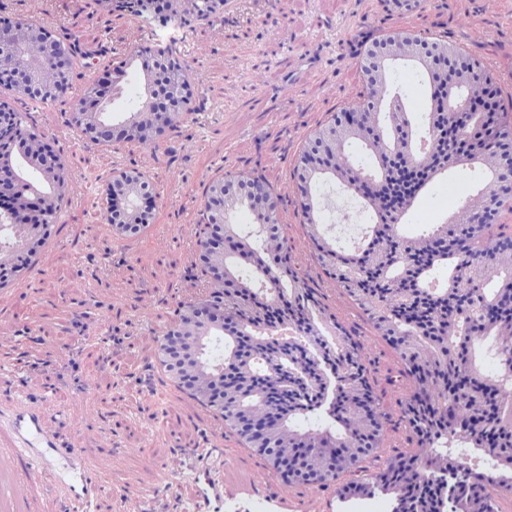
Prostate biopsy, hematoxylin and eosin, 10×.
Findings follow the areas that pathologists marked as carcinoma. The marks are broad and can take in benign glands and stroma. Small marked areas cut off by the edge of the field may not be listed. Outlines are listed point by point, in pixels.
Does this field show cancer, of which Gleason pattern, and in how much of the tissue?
Yes: adenocarcinoma of the prostate, Gleason pattern 4.
Pattern 4 in about 65% of the tissue.
No cribriform glands.
Pattern 4:
0,0 0,287 76,197 135,247 159,191 214,176 198,203 202,256 164,303 164,355 188,400 320,496 498,511 487,480 511,479 511,48 439,30 434,0 369,0 380,64 359,99 310,121 279,163 169,159 167,131 190,106 188,34 223,0